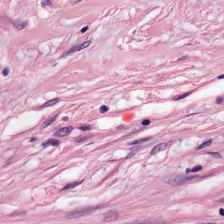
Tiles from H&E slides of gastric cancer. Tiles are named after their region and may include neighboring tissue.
Tissue class: stroma.
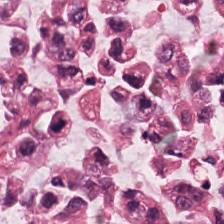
Tissue class: tumor epithelium.
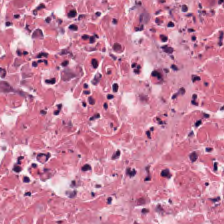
Tissue class: debris.
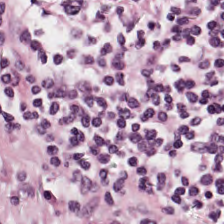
Tissue class: lymphocyte aggregate.
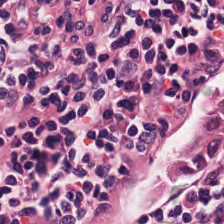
Tissue class: lymphocyte aggregate.
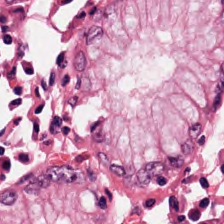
Tissue class: normal gastric mucosa.
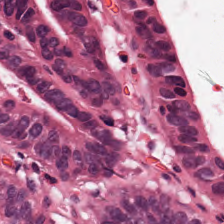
Tissue class: tumor epithelium.
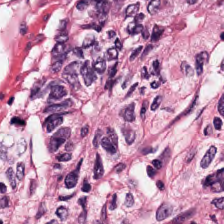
Tissue class: tumor epithelium.